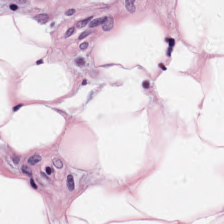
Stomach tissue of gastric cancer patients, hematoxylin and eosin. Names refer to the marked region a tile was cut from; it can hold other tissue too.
Region of adipose tissue.
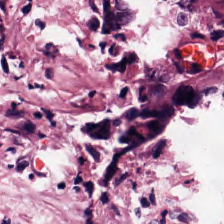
Region of debris.
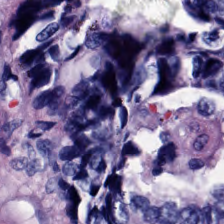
Region of tumor epithelium.
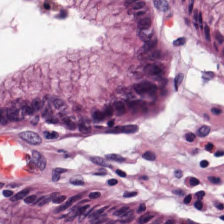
Region of normal gastric mucosa.